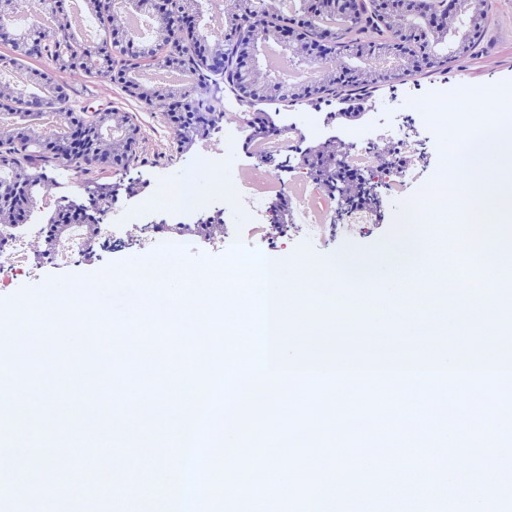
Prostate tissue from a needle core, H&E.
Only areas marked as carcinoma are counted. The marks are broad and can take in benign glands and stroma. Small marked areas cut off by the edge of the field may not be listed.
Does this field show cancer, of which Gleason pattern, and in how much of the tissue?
Yes: prostatic adenocarcinoma, Gleason pattern 3.
Pattern 3 in nearly all of the tissue.